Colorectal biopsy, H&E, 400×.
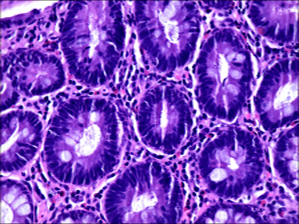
Diagnosis: low-grade intraepithelial neoplasia.